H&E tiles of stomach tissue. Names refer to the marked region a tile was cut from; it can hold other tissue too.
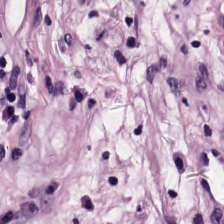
Stroma.
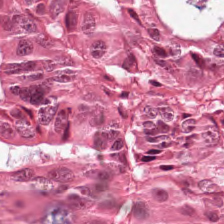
Tumor epithelium.
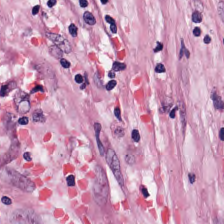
Stroma.
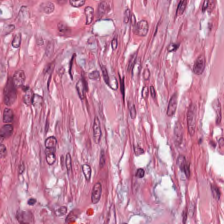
Stroma.
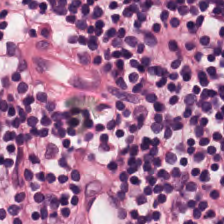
Lymphocyte aggregate.
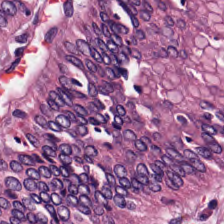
Tumor epithelium.